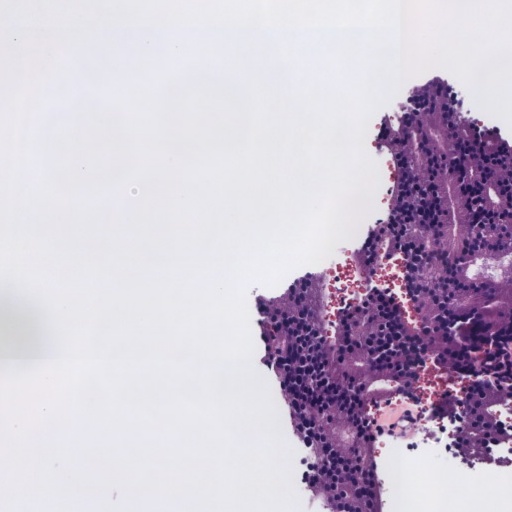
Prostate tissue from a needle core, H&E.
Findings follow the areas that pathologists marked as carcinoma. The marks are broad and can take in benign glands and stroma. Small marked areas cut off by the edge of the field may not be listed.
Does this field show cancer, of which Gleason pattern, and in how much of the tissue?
Yes: prostatic adenocarcinoma, Gleason pattern 4.
Pattern 4 in about 75% of the tissue.
There is a cribriform component.